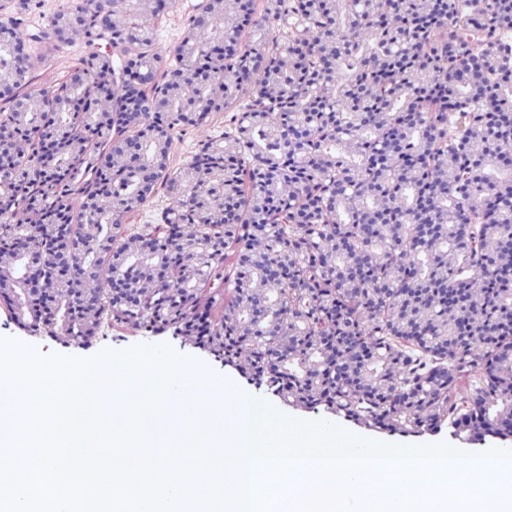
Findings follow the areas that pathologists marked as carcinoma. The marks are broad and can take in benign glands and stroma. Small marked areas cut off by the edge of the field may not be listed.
Prostate needle biopsy, H&E, 10×.
Diagnosis: prostatic adenocarcinoma
Gleason pattern 4: nearly all of the tissue
Cribriform pattern: absent.